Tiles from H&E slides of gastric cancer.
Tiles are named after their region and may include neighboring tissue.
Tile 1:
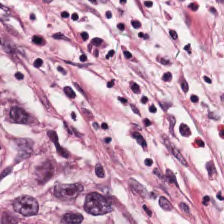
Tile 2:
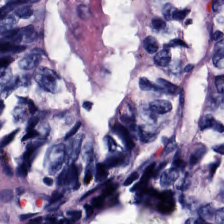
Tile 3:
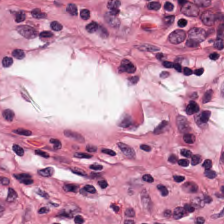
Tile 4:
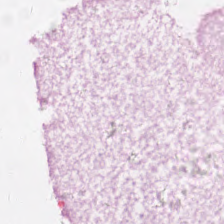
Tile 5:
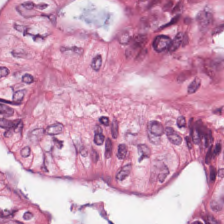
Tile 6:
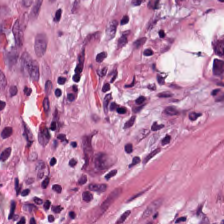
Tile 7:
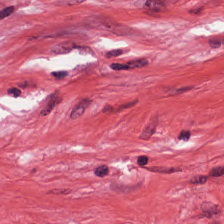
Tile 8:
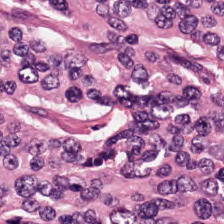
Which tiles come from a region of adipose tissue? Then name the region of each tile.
None of them.
Tile 1: stroma.
Tile 2: tumor epithelium.
Tile 3: stroma.
Tile 4: mucin.
Tile 5: tumor epithelium.
Tile 6: stroma.
Tile 7: smooth muscle.
Tile 8: tumor epithelium.